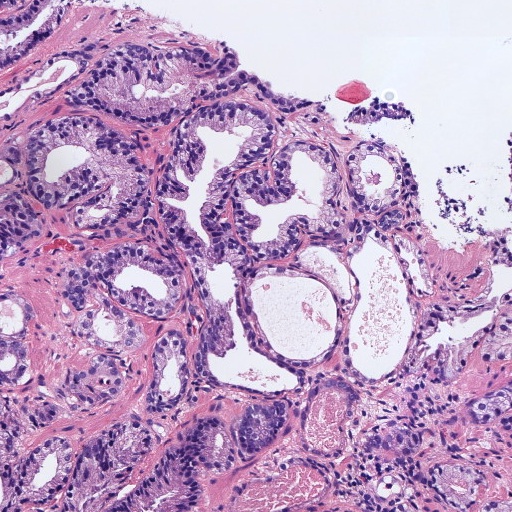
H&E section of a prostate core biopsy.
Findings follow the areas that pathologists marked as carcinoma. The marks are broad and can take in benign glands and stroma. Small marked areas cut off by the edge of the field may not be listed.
Prostatic adenocarcinoma, Gleason pattern 3 in nearly all of the tissue.